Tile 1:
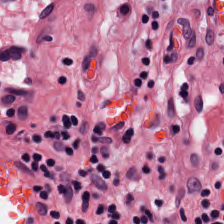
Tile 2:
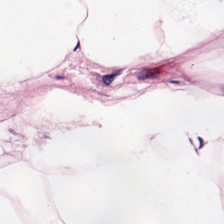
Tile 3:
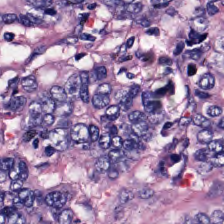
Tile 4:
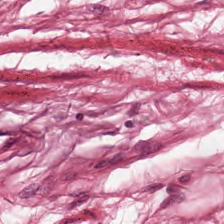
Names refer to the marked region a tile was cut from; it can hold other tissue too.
Gastric cancer specimens, H&E, small tiles scanned at 20×.
Tile 1: stroma.
Tile 2: adipose tissue.
Tile 3: tumor epithelium.
Tile 4: smooth muscle.